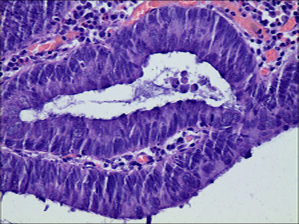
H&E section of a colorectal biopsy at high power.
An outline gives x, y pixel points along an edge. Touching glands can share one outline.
The findings are those of high-grade intraepithelial neoplasia.
Glands:
(0, 52) (20, 51) (35, 41) (46, 41) (66, 21) (64, 14) (79, 0) (0, 0)
(298, 56) (261, 77) (232, 24) (171, 6) (0, 78) (0, 194) (150, 223) (298, 126)